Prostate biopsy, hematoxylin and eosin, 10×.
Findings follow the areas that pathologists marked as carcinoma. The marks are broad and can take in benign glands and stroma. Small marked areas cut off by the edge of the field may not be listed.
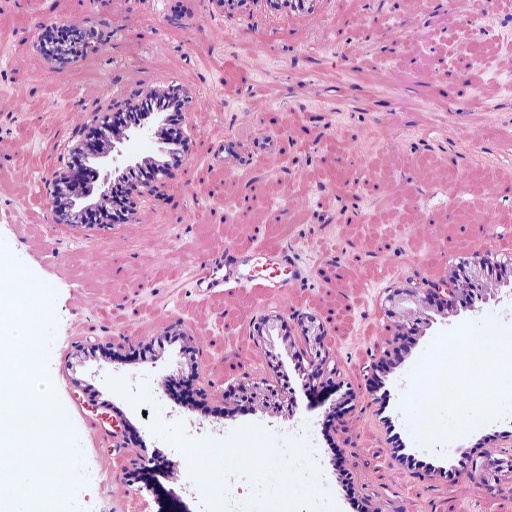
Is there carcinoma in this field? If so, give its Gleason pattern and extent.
Benign prostatic tissue; no carcinoma.